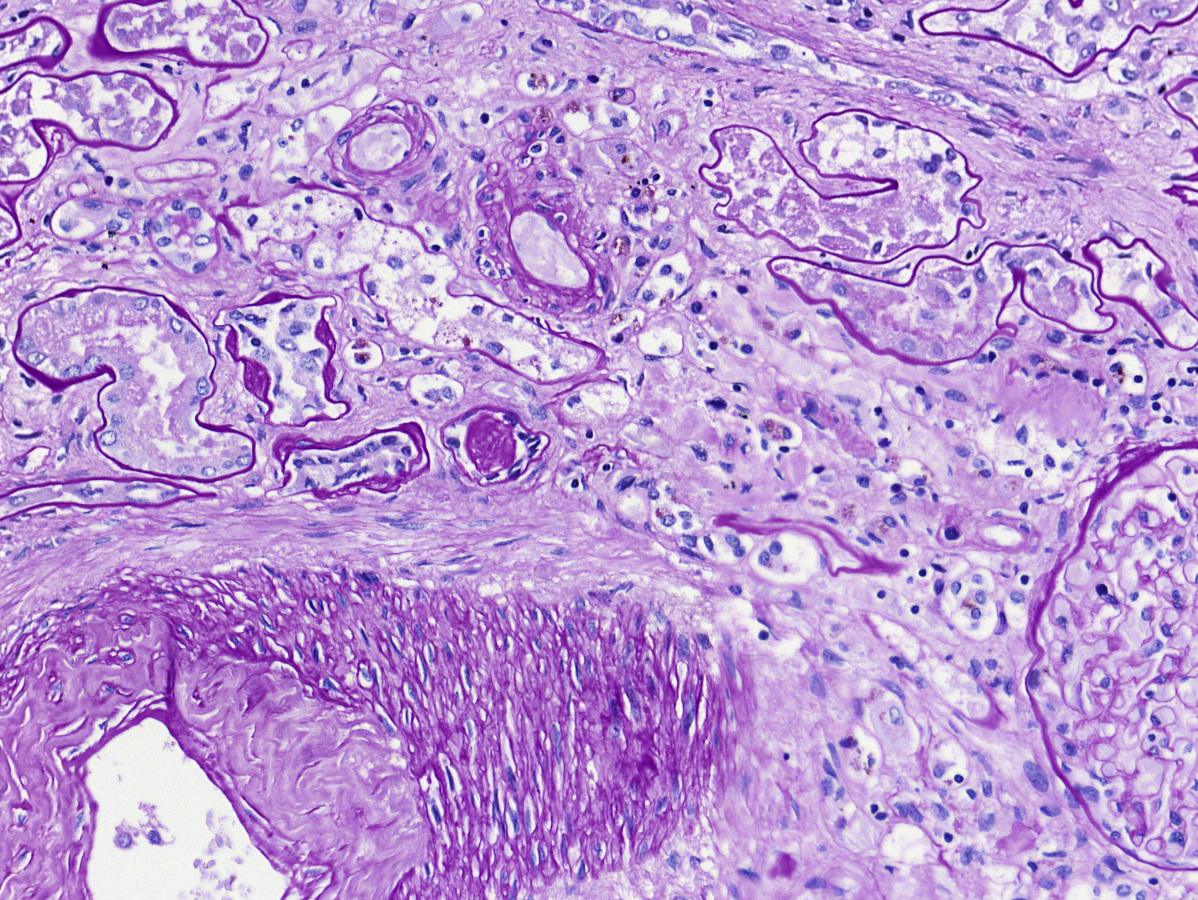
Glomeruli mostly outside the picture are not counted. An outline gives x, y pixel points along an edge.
Kidney tissue, periodic acid-Schiff stain.
One non-sclerosed glomerulus.
Non-sclerosed:
- 1110,463 1058,517 1026,581 1017,656 1077,801 1122,852 1197,864 1197,442 (cut by the edge)